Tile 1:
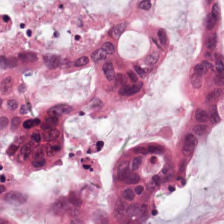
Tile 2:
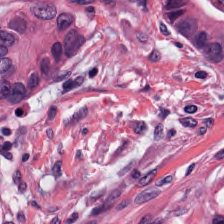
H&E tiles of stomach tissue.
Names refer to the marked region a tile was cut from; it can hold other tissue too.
Tile 1: tumor epithelium.
Tile 2: stroma.